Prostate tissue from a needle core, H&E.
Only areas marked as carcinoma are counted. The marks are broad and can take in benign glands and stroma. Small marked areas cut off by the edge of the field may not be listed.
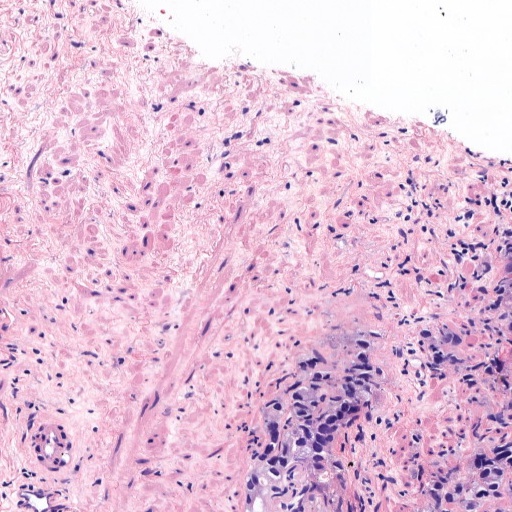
Diagnosis: adenocarcinoma
Gleason pattern 5: about 10% of the tissue